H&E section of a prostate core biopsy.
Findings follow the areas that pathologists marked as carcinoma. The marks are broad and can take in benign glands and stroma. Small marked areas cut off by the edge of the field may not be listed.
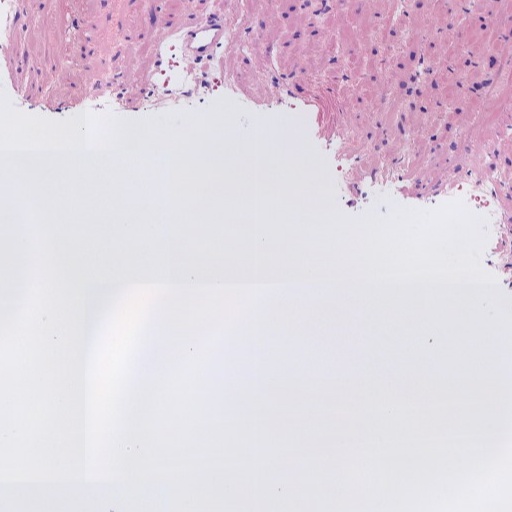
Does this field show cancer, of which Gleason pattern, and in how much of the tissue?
Benign prostatic tissue; no carcinoma.